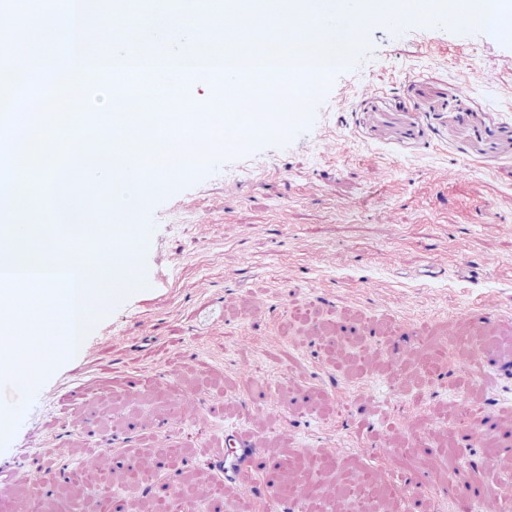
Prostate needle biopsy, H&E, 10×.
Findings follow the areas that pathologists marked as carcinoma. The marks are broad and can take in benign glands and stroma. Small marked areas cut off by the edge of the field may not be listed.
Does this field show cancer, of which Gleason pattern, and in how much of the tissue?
Benign prostatic tissue; no carcinoma.